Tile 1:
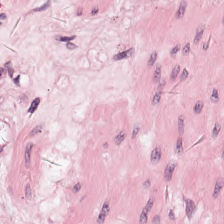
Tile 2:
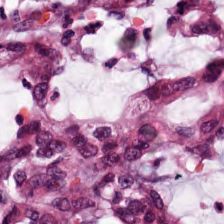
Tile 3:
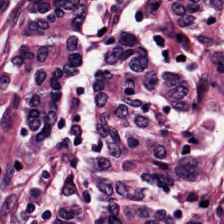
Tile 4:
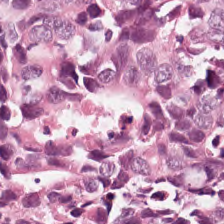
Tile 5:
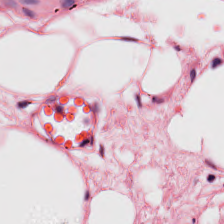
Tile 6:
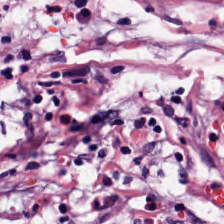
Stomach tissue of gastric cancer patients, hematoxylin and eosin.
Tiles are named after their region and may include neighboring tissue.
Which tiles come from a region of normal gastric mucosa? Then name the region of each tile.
None of them.
Tile 1: smooth muscle.
Tile 2: tumor epithelium.
Tile 3: tumor epithelium.
Tile 4: tumor epithelium.
Tile 5: adipose tissue.
Tile 6: stroma.